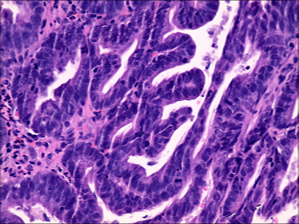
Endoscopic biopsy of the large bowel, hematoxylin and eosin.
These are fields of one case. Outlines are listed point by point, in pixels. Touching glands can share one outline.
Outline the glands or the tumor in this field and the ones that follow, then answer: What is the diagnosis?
Tumor epithelium in the picture above:
43,0 0,0 0,76 41,32 45,23 41,18
15,71 10,89 16,115 39,137 57,137 66,116 81,114 87,98 106,121 98,145 64,148 66,175 43,170 17,187 1,186 0,223 101,223 90,181 118,215 167,203 154,217 133,223 251,223 255,210 269,216 298,194 298,179 278,188 298,143 298,115 292,117 298,74 272,110 246,131 272,68 298,45 298,0 239,0 197,118 150,175 128,158 155,156 192,120 190,108 164,120 161,113 167,104 197,97 203,73 194,68 155,86 151,82 194,54 190,36 173,28 205,24 218,0 78,0 82,12 105,15 90,34 82,33 83,23 61,25; excluding 259,51 260,56 252,71 250,73 240,74 230,81 226,91 223,94 222,98 219,102 212,126 208,132 207,137 199,151 195,155 193,155 192,151 200,139 201,134 204,130 204,123 208,114 209,104 223,79 223,76 228,68 228,64 238,58 247,60 250,58 254,51
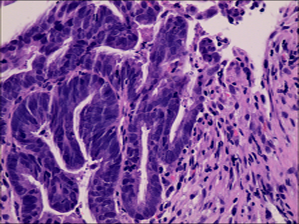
Tumor epithelium in the picture above:
262,0 218,0 201,12 167,0 114,0 120,16 91,0 57,0 48,14 1,45 0,72 16,67 36,48 29,71 0,82 0,143 15,142 7,155 6,175 21,200 20,206 15,203 19,223 85,223 76,204 77,174 72,172 86,161 72,128 73,110 81,101 78,131 96,161 87,186 88,205 97,223 115,223 117,91 125,85 131,109 123,207 134,219 151,216 166,201 172,169 191,144 196,117 217,77 218,54 212,41 203,38 199,50 206,64 198,70 193,102 170,141 188,81 182,71 185,19 220,12 234,23 244,12 260,8; excluding 28,177 30,175 32,176 36,180 41,183 43,185 44,188 47,190 47,192 48,193 48,202 49,203 49,205 53,209 60,212 65,212 74,208 75,210 70,214 58,214 57,215 50,212 45,212 42,210 41,195 40,194 39,188 33,184 28,179
Adenocarcinoma.